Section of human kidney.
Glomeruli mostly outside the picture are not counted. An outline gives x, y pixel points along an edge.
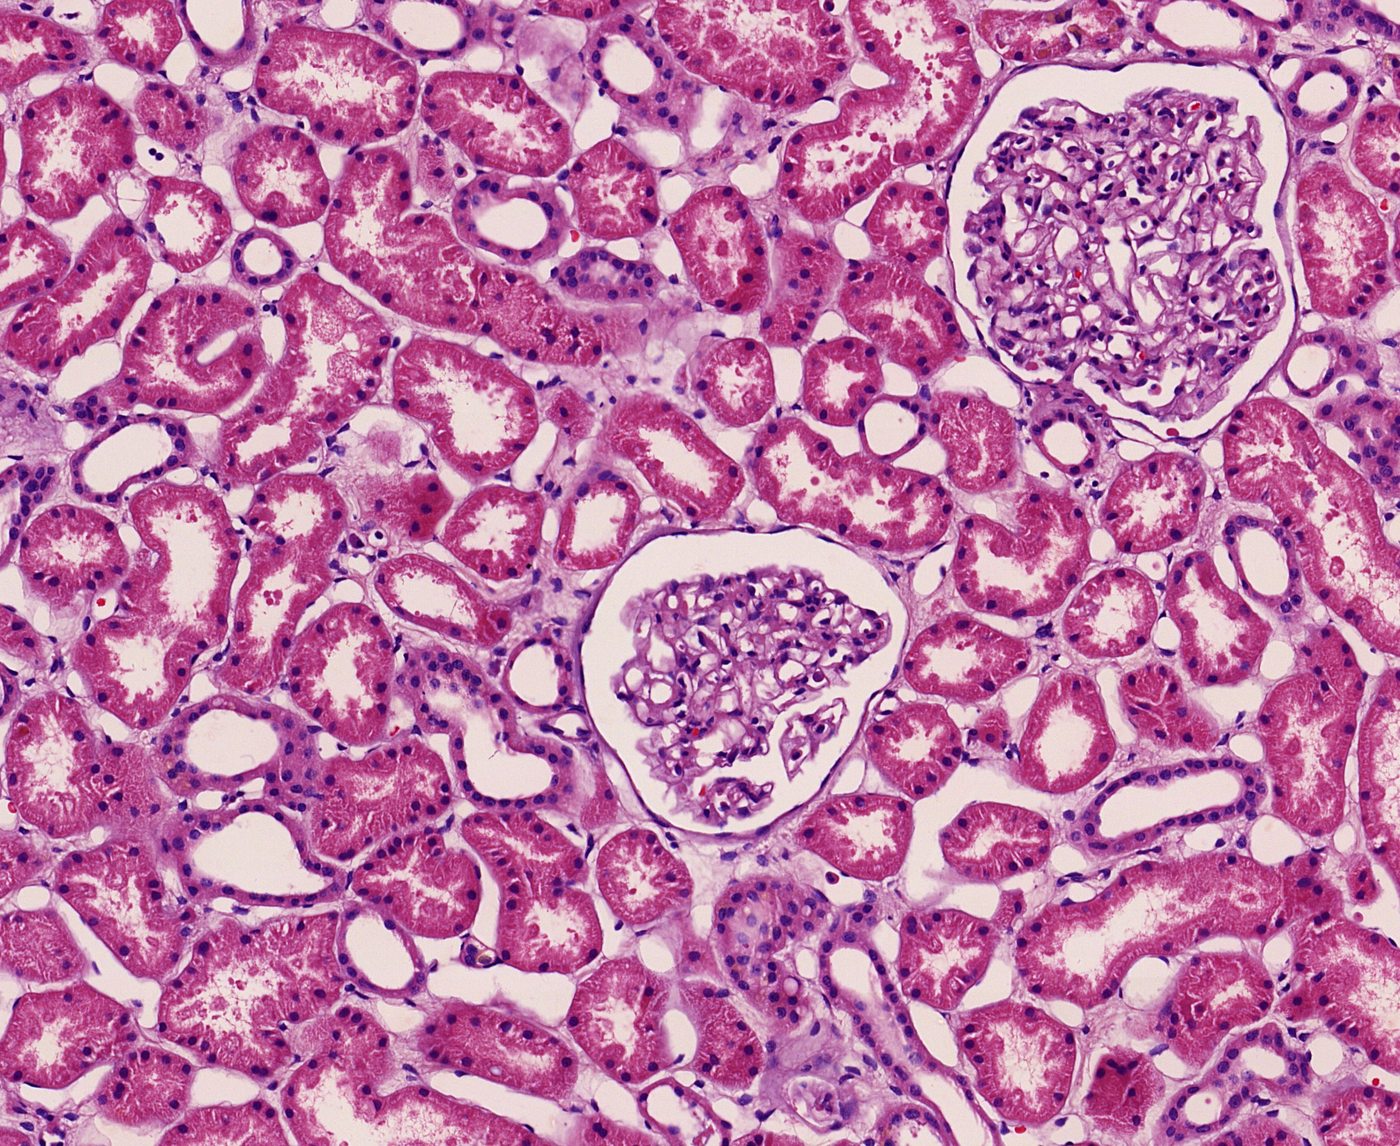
2 glomeruli, none sclerotic.
Non-sclerosed:
- 661,523 586,582 576,678 598,765 669,837 765,839 840,787 903,713 928,618 869,542 781,521
- 1288,60 1196,44 1034,58 969,129 937,217 939,319 979,405 1055,461 1154,460 1240,416 1303,346